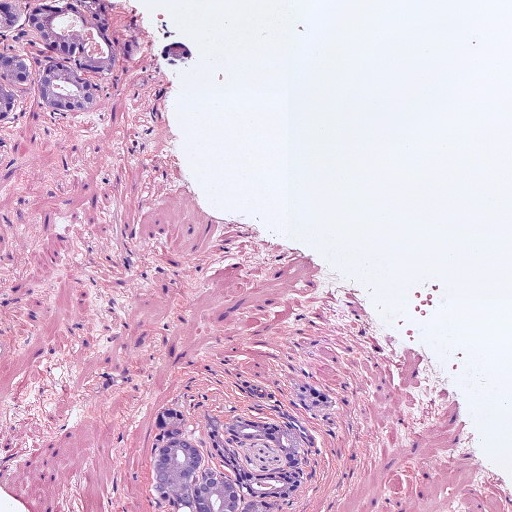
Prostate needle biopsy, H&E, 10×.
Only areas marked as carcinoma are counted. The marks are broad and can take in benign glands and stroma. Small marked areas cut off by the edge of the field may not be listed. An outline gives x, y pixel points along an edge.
Prostatic adenocarcinoma, Gleason pattern 3 in under 5% of the tissue.
Pattern 3:
144,459 147,482 167,510 267,511 263,502 245,491 241,480 228,465 179,436 162,440